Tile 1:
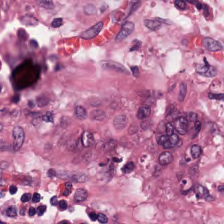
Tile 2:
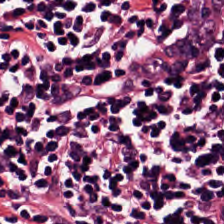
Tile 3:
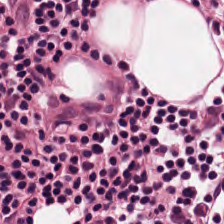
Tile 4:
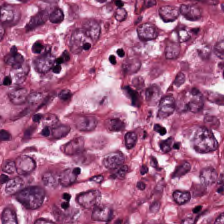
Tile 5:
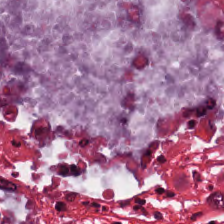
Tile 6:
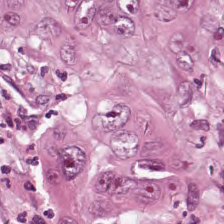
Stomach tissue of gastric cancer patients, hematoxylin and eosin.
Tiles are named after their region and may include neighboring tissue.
Tile 1: tumor epithelium.
Tile 2: lymphocyte aggregate.
Tile 3: lymphocyte aggregate.
Tile 4: tumor epithelium.
Tile 5: mucin.
Tile 6: tumor epithelium.